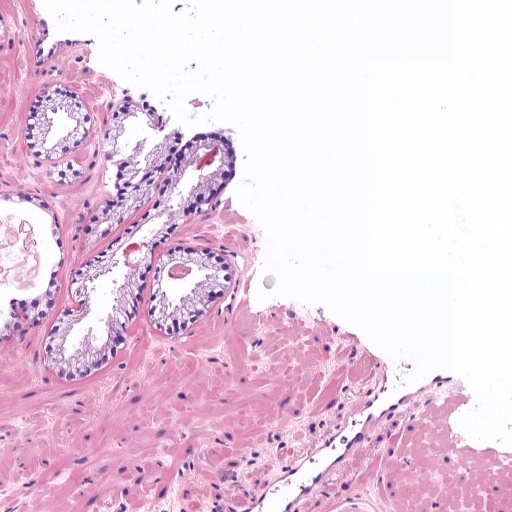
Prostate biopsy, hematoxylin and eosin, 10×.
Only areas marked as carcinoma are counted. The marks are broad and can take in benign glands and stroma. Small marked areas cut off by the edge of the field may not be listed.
Adenocarcinoma, Gleason pattern 3 in about 45% of the tissue.